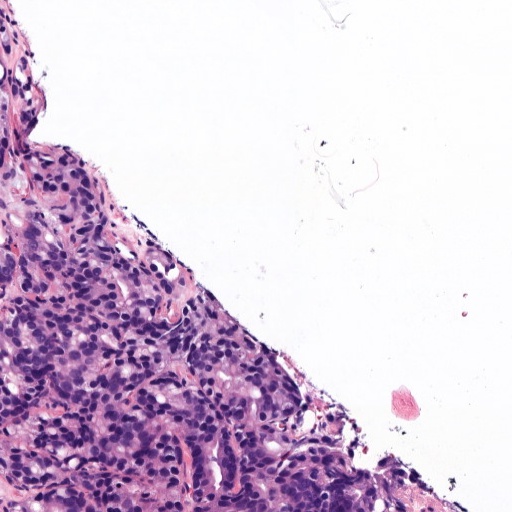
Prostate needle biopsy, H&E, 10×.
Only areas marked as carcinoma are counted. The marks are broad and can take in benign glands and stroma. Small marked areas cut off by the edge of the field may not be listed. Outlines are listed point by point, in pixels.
Adenocarcinoma, Gleason pattern 4 in about 80% of the tissue.
Pattern 4:
(39, 174) (17, 255) (0, 248) (0, 291) (15, 280) (19, 296) (0, 318) (0, 433) (62, 406) (24, 442) (0, 437) (0, 491) (42, 491) (36, 511) (403, 511) (333, 443) (289, 445) (298, 390) (213, 299) (190, 291) (155, 318) (167, 280) (112, 237) (82, 169)
(1, 11) (0, 11) (0, 176) (1, 170) (4, 168) (10, 160) (10, 151) (15, 143) (16, 136) (16, 118) (14, 106) (10, 98) (10, 93) (8, 88) (8, 66) (6, 61) (10, 53) (12, 43) (12, 30) (10, 21)